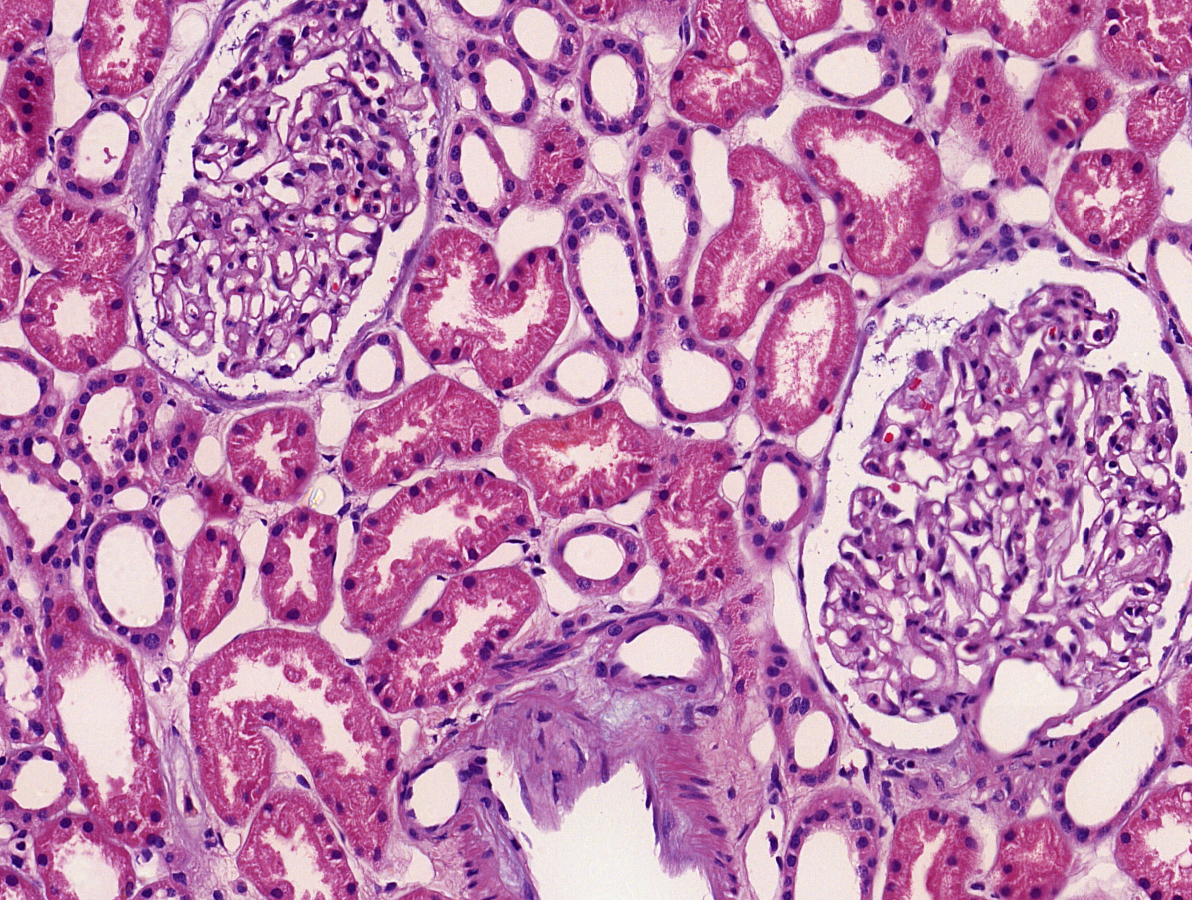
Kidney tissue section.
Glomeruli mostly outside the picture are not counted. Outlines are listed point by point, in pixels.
2 glomeruli, none sclerotic.
Non-sclerosed:
- 397,0 227,0 164,91 140,158 128,293 149,355 197,404 264,419 326,389 408,271 434,214 439,142 (cut by the edge)
- 1025,219 922,256 854,337 792,545 801,659 869,734 971,758 1080,750 1165,680 1191,609 1191,367 1137,274 (cut by the edge)